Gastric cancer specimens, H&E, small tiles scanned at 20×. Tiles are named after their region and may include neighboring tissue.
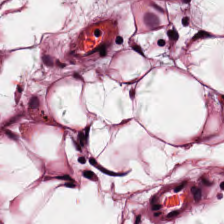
Region of adipose tissue.
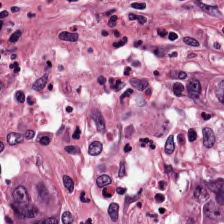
Region of tumor epithelium.
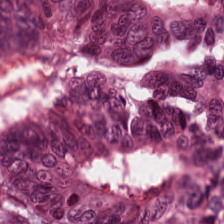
Region of tumor epithelium.
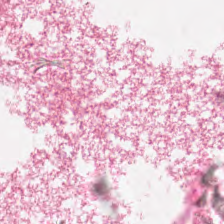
Region of debris.